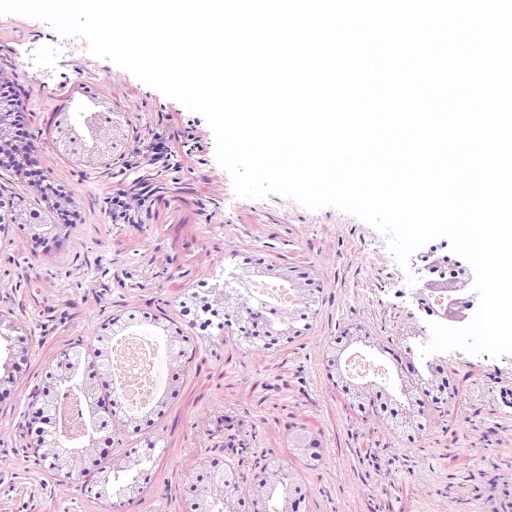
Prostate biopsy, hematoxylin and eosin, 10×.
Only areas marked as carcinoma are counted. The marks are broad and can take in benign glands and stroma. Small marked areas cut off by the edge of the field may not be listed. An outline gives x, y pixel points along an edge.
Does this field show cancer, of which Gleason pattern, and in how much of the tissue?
Yes: adenocarcinoma of the prostate, Gleason pattern 3.
Pattern 3 in about 80% of the tissue.
Pattern 3:
(0, 34) (0, 511) (383, 511) (438, 429) (418, 368) (307, 259) (213, 230) (99, 65) (43, 79) (22, 46) (55, 44)